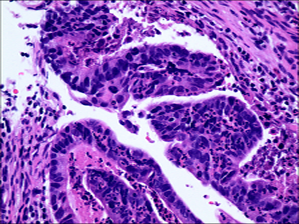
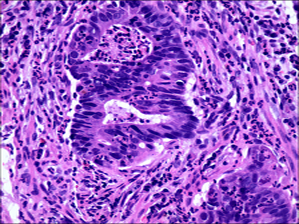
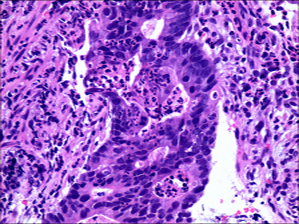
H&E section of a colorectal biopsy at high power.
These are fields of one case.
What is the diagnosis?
Colorectal adenocarcinoma.